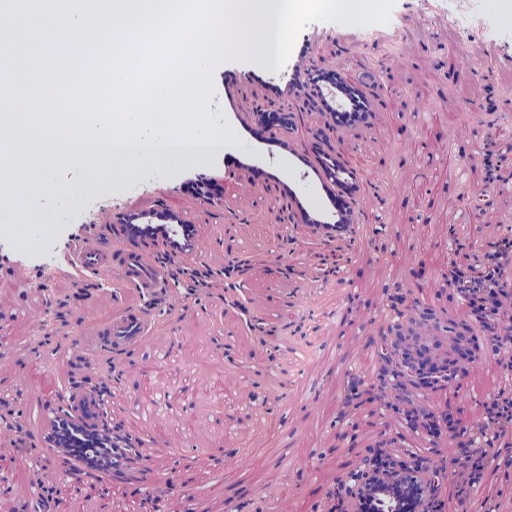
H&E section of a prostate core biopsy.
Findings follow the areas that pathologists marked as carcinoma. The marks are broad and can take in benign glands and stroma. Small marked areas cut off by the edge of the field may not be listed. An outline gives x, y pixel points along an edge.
No carcinoma. Benign prostate.